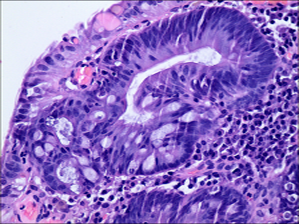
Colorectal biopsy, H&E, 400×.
Diagnosis: high-grade intraepithelial neoplasia.